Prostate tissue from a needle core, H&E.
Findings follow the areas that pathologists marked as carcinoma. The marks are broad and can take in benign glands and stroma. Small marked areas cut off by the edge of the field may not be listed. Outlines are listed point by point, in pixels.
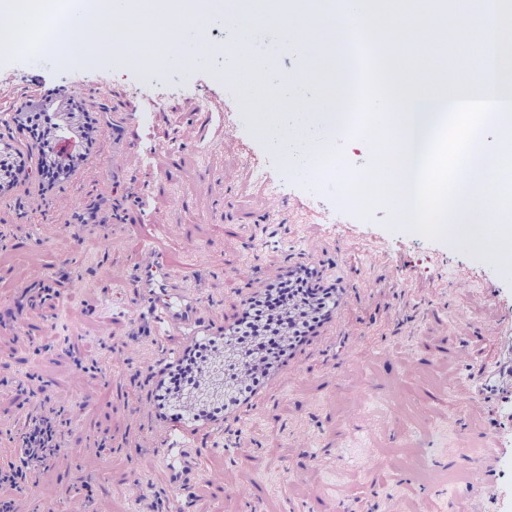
Adenocarcinoma of the prostate, Gleason pattern 5 in under 5% of the tissue.
Pattern 5:
(0, 455) (0, 511) (19, 511) (28, 469) (9, 456)